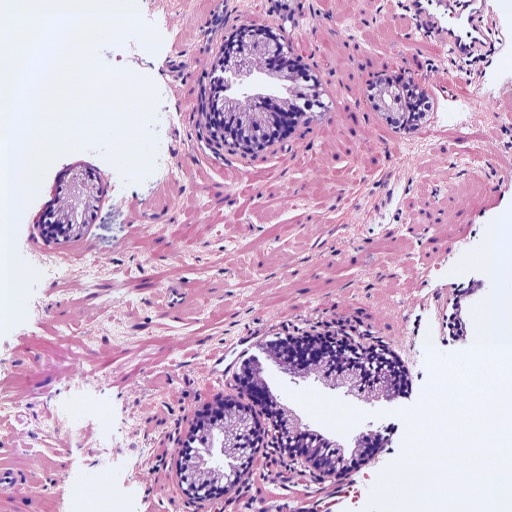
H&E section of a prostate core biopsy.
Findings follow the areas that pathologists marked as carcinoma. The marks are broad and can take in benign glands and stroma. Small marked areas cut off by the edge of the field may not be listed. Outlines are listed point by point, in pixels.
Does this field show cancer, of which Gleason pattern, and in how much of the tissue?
No carcinoma. Benign prostate.